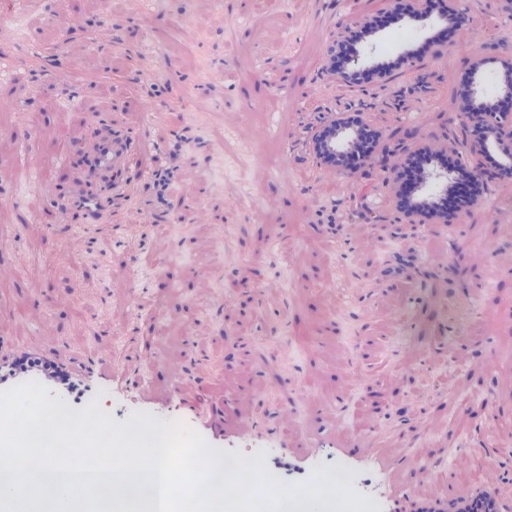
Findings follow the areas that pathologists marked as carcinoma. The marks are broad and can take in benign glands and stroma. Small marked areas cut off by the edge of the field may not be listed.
Prostate biopsy, hematoxylin and eosin, 10×.
Benign prostatic tissue; no carcinoma.